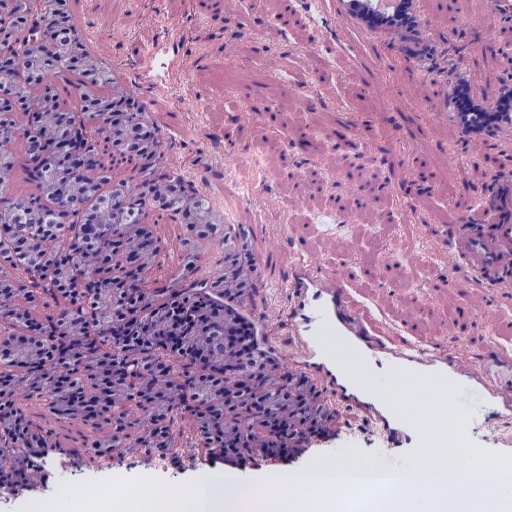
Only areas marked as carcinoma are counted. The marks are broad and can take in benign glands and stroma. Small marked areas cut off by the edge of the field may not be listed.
Prostate biopsy, hematoxylin and eosin, 10×.
Adenocarcinoma of the prostate, Gleason pattern 5 in about 45% of the tissue.